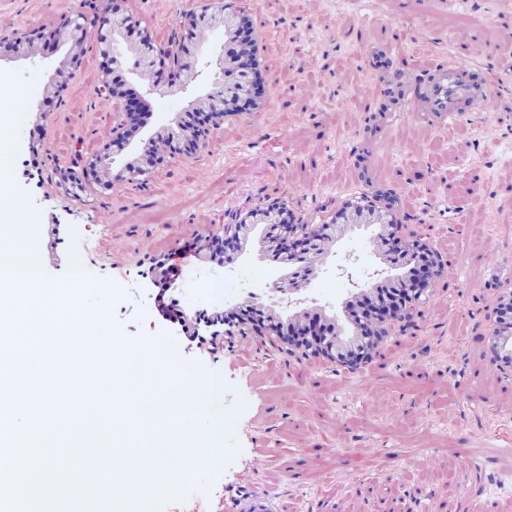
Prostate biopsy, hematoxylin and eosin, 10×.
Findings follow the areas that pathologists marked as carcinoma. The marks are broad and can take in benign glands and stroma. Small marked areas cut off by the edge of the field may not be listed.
No carcinoma. Benign prostate.